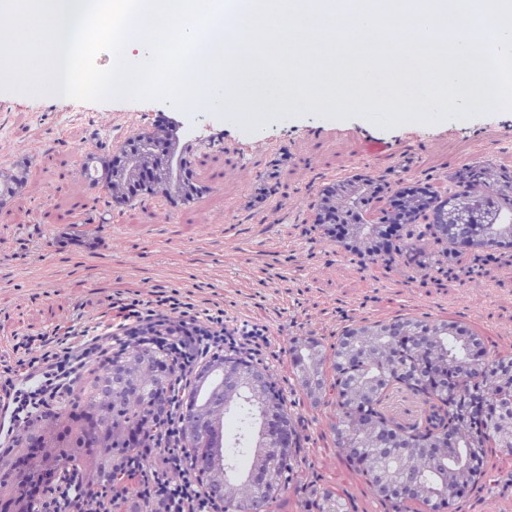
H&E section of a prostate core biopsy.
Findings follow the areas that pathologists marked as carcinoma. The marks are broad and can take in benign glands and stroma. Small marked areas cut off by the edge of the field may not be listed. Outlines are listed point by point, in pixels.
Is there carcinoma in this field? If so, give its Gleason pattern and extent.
Yes: prostatic adenocarcinoma, Gleason pattern 4.
Pattern 4 in about 70% of the tissue.
Pattern 4:
29,155 17,155 16,151 5,151 0,154 0,226 11,212 16,199 24,194 24,190 34,180 36,162
60,148 87,190 40,242 83,265 89,297 0,335 0,511 478,511 511,488 511,370 469,319 385,315 276,351 202,301 97,293 105,218 191,205 233,133 162,111
288,212 300,251 335,283 511,314 511,172 339,172 316,180